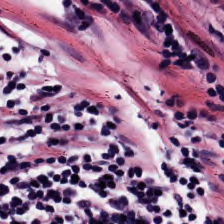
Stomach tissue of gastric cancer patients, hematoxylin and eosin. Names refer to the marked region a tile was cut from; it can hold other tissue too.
Lymphocyte aggregate.
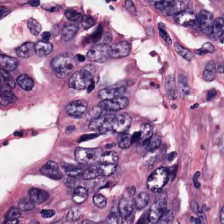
Tumor epithelium.
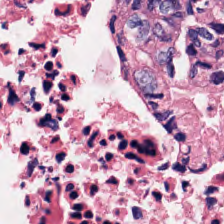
Debris.
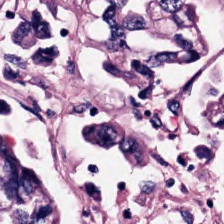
Tumor epithelium.
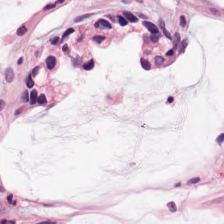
Mucin.
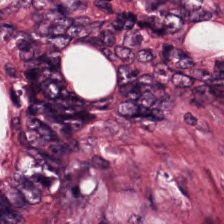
Tumor epithelium.